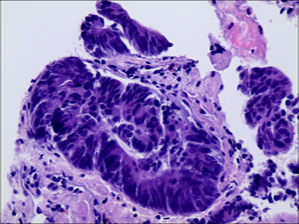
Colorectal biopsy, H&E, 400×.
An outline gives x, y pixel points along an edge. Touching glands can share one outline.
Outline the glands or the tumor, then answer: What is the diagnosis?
Tumor:
(32, 80) (35, 138) (52, 138) (71, 163) (99, 170) (136, 204) (177, 215) (219, 197) (219, 142) (186, 110) (161, 106) (137, 83) (94, 76) (77, 57) (54, 61)
(82, 24) (84, 43) (98, 58) (110, 57) (117, 52) (127, 51) (121, 37) (127, 38) (138, 53) (157, 55) (171, 46) (171, 43) (159, 32) (148, 30) (138, 24) (120, 5) (108, 0) (99, 0) (96, 6) (101, 15) (114, 22) (112, 25) (105, 28) (103, 19) (90, 14)
(251, 204) (244, 200) (237, 202) (226, 202) (220, 210) (210, 212) (207, 216) (199, 220) (196, 219) (195, 221) (196, 223) (231, 223) (237, 218) (241, 211) (250, 208)
(243, 70) (238, 87) (243, 93) (252, 95) (246, 103) (245, 118) (258, 131) (258, 146) (267, 156) (285, 153) (292, 141) (293, 130) (287, 116) (298, 106) (298, 99) (291, 94) (289, 81) (272, 67)
(249, 184) (249, 190) (253, 195) (272, 201) (293, 197) (298, 191) (298, 176) (293, 176) (290, 181) (282, 179) (276, 173) (274, 163) (269, 160) (269, 167) (262, 175) (254, 175) (253, 181)
Colorectal adenocarcinoma.